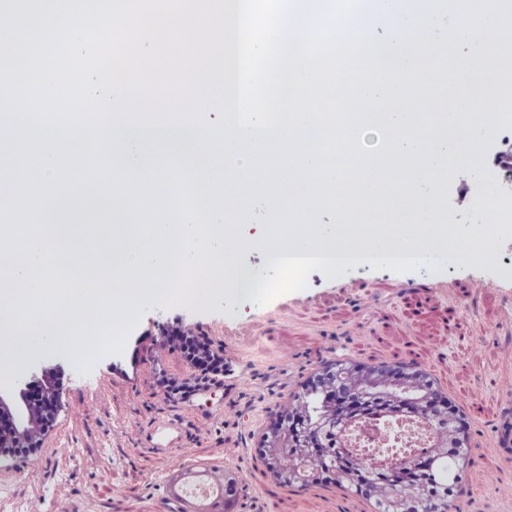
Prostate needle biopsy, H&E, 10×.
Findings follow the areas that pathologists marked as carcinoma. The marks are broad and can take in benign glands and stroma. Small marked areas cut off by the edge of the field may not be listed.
Diagnosis: adenocarcinoma
Gleason pattern 4: about 25% of the tissue
Gleason pattern 3: under 5% of the tissue
There is a cribriform component.